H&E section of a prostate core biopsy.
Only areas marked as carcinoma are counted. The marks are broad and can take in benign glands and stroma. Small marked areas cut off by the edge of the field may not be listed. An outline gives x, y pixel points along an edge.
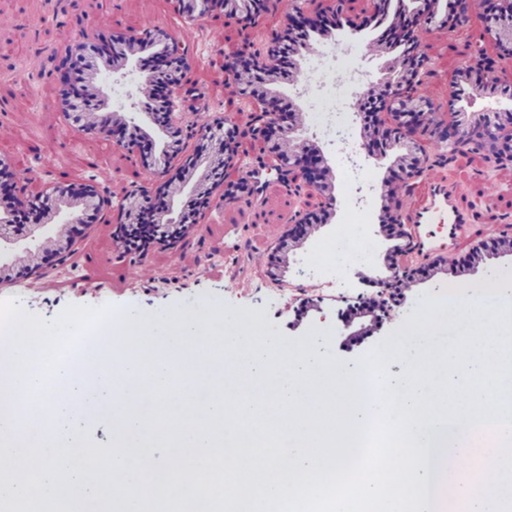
Benign prostatic tissue; no carcinoma.